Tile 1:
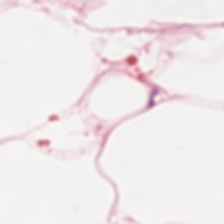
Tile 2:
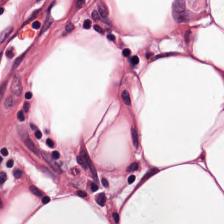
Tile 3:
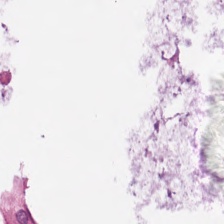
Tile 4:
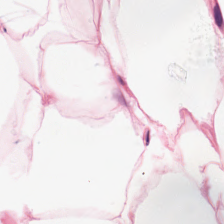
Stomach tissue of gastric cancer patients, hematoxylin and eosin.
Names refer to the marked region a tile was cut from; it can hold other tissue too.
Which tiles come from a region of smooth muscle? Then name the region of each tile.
None of them.
Tile 1: adipose tissue.
Tile 2: adipose tissue.
Tile 3: mucin.
Tile 4: adipose tissue.